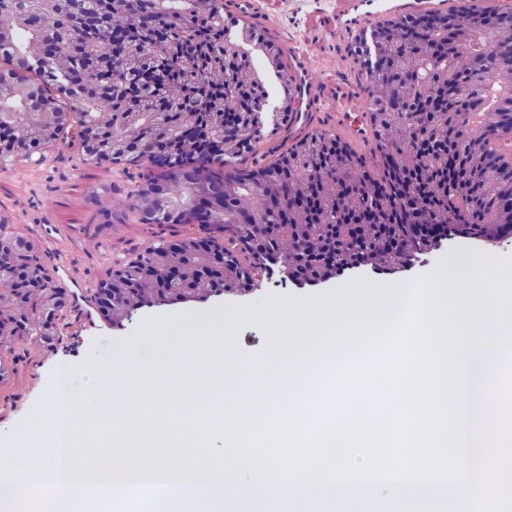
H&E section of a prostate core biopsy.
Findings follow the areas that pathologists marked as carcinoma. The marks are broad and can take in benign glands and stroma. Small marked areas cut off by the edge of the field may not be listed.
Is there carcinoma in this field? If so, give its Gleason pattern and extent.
Yes: adenocarcinoma, Gleason pattern 4.
Pattern 4 in about 75% of the tissue.
There is a cribriform component.